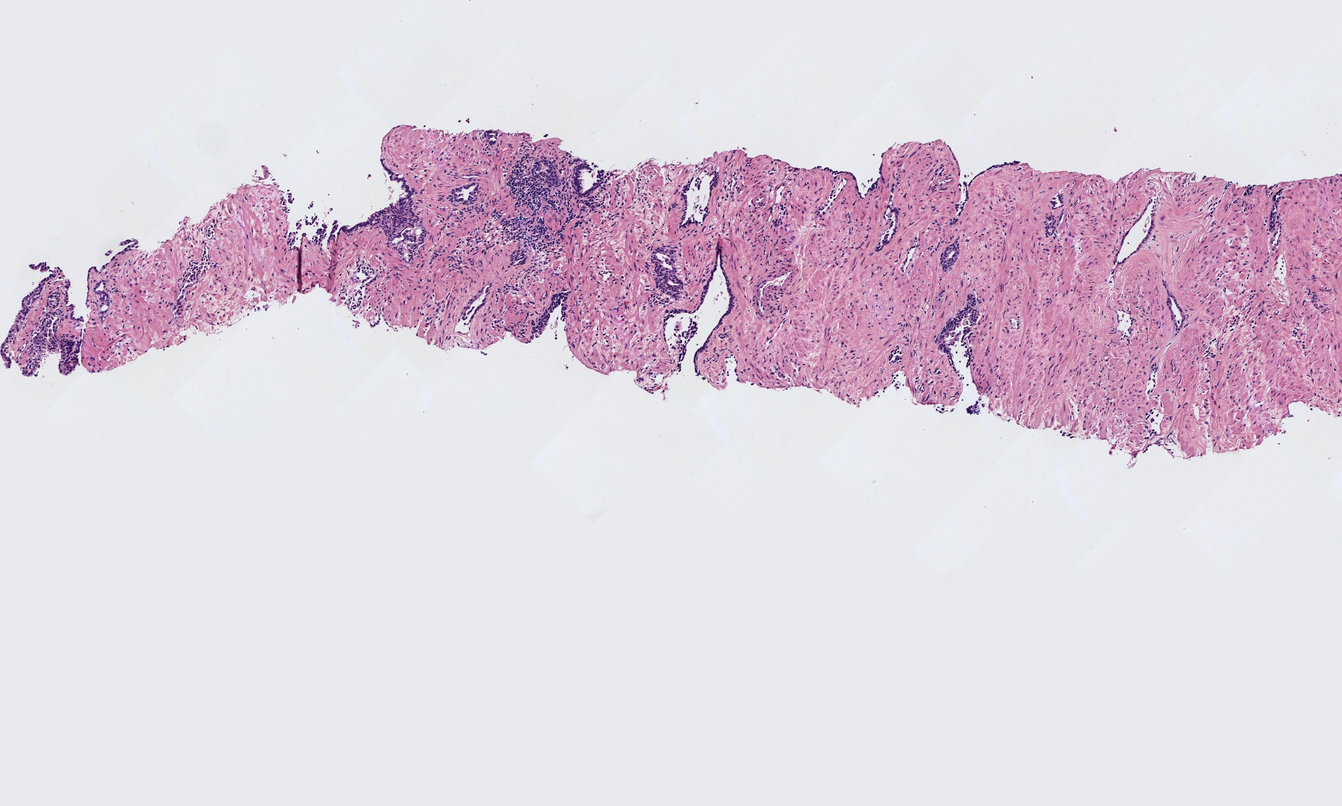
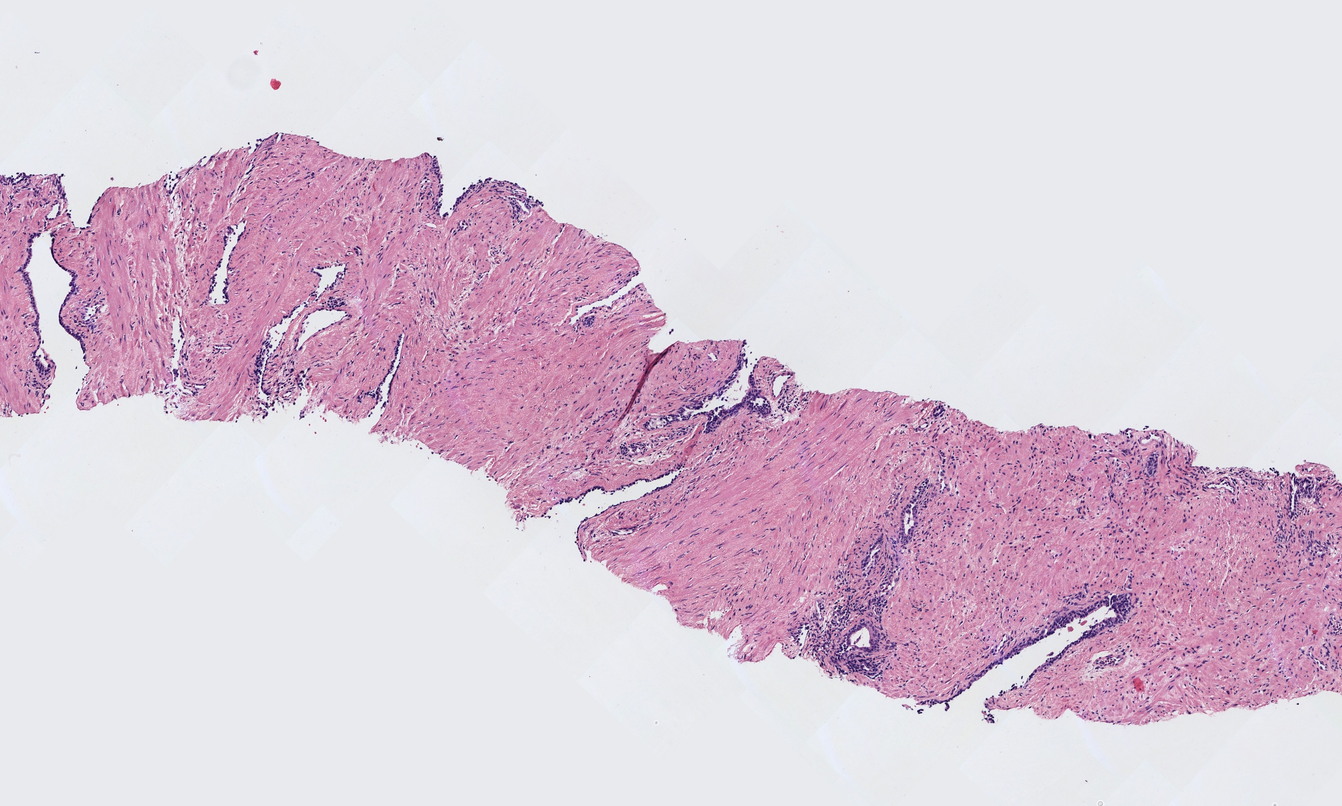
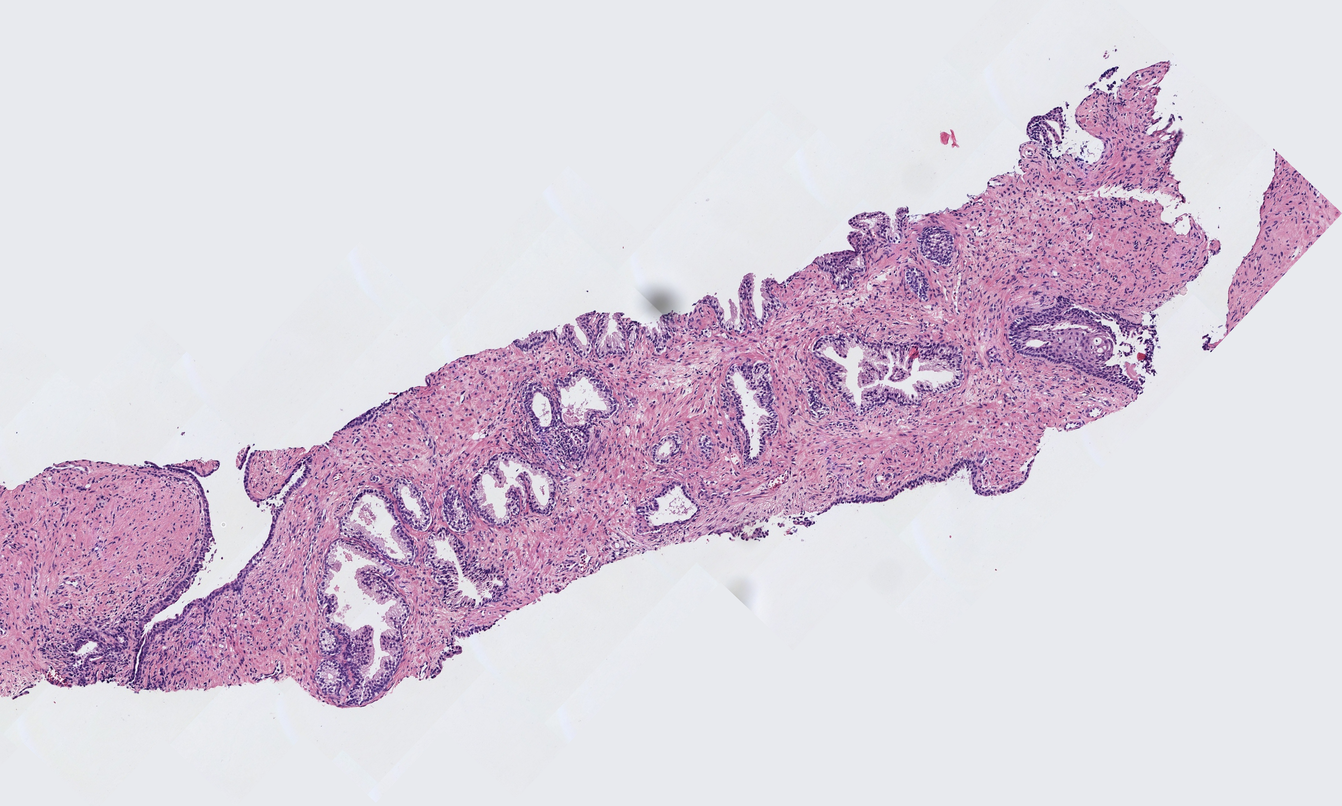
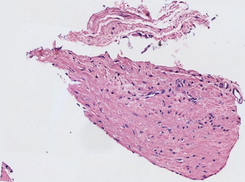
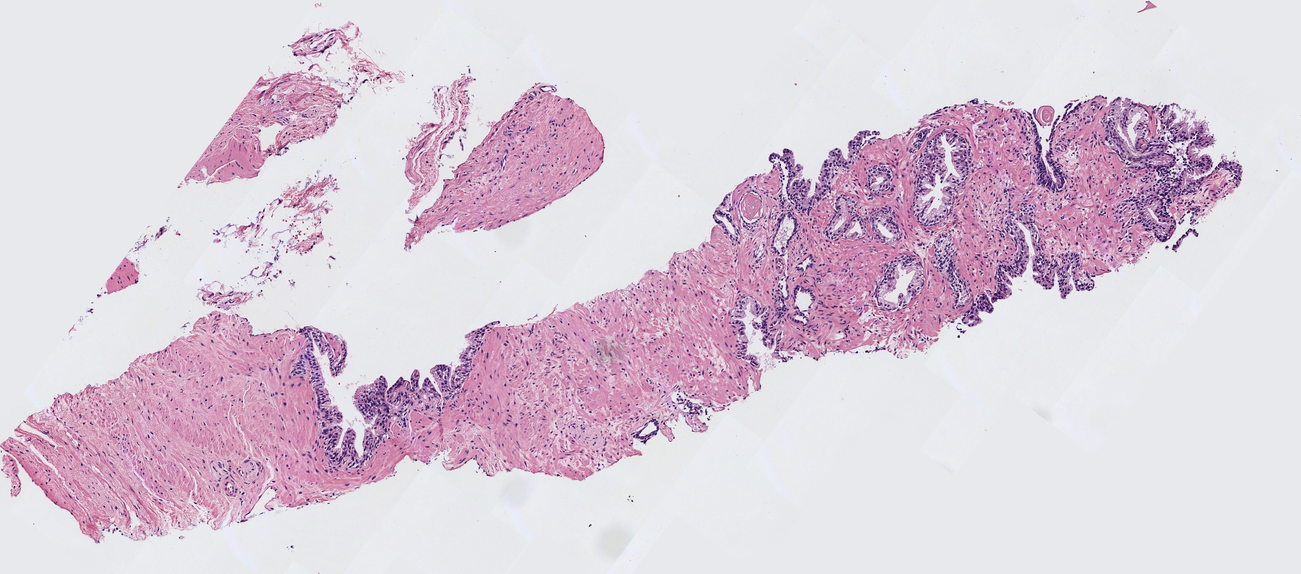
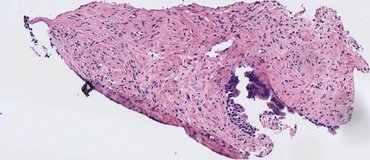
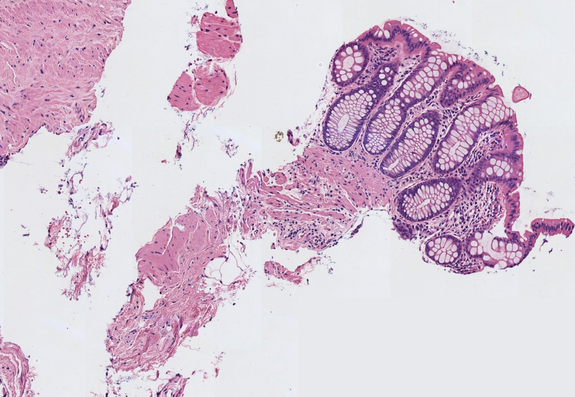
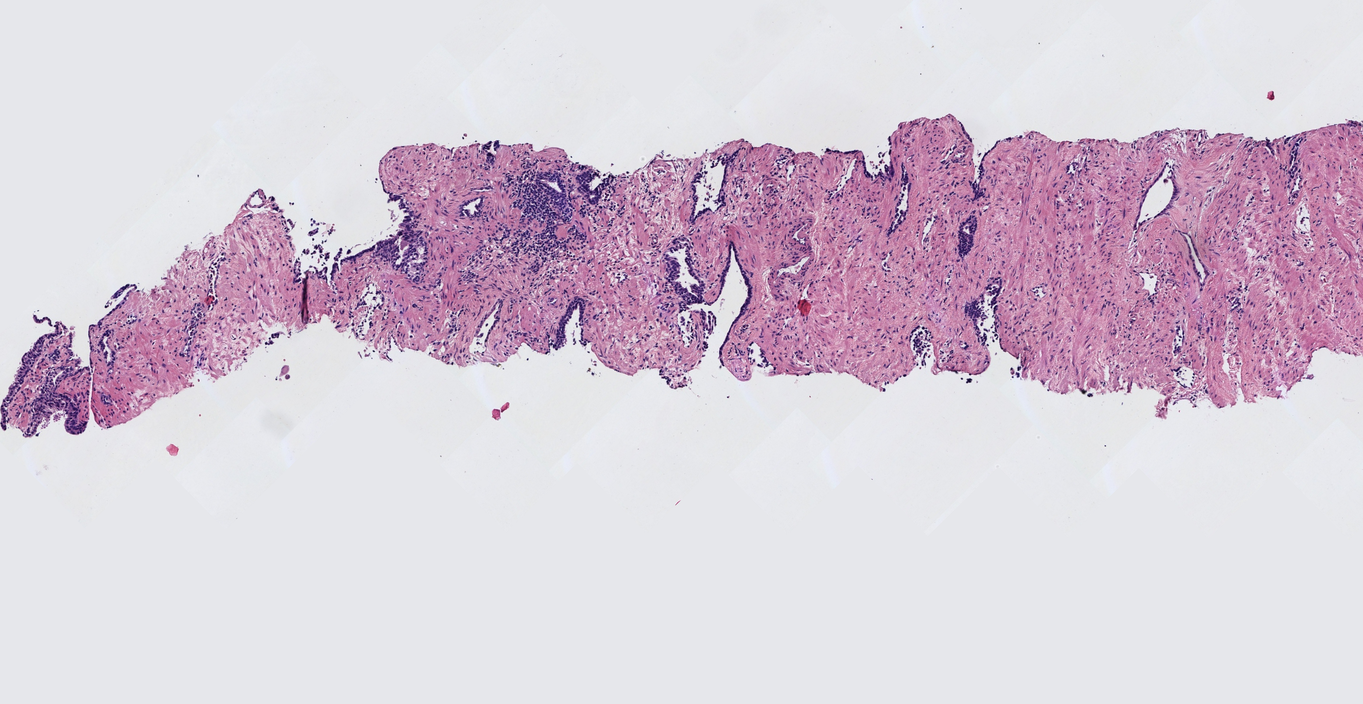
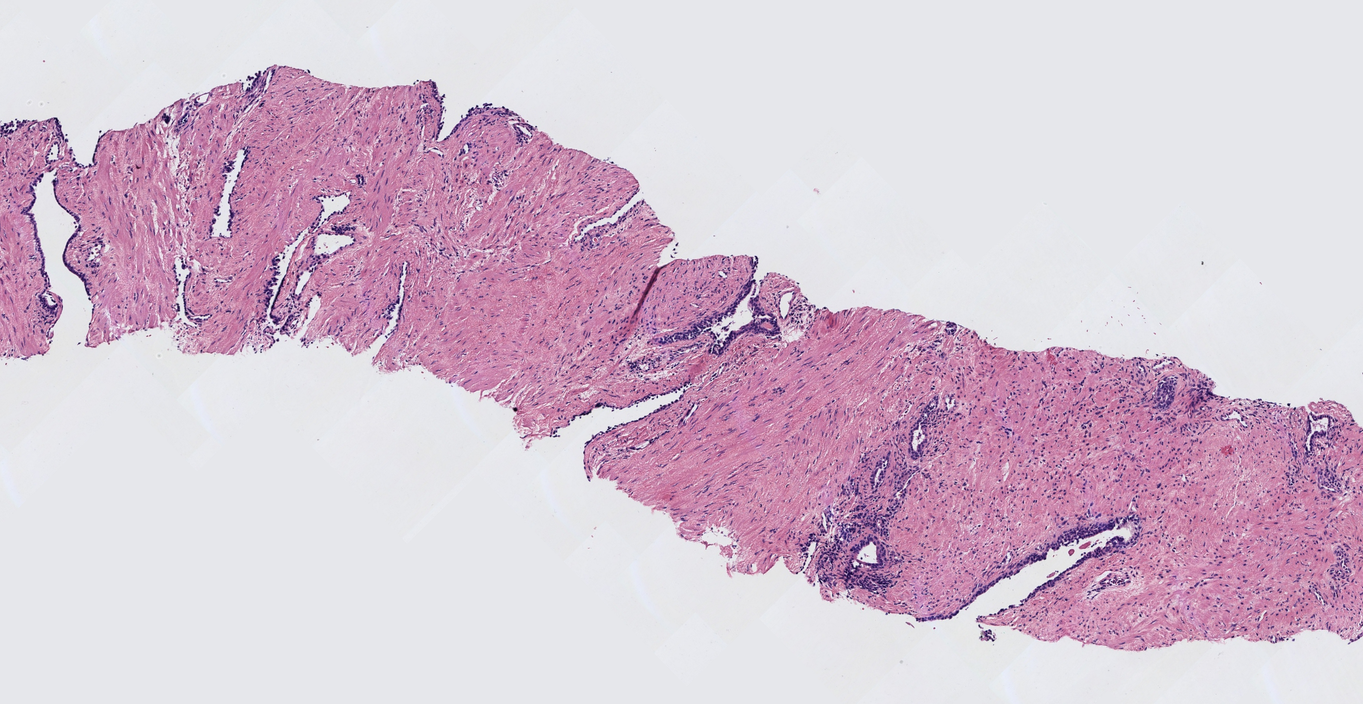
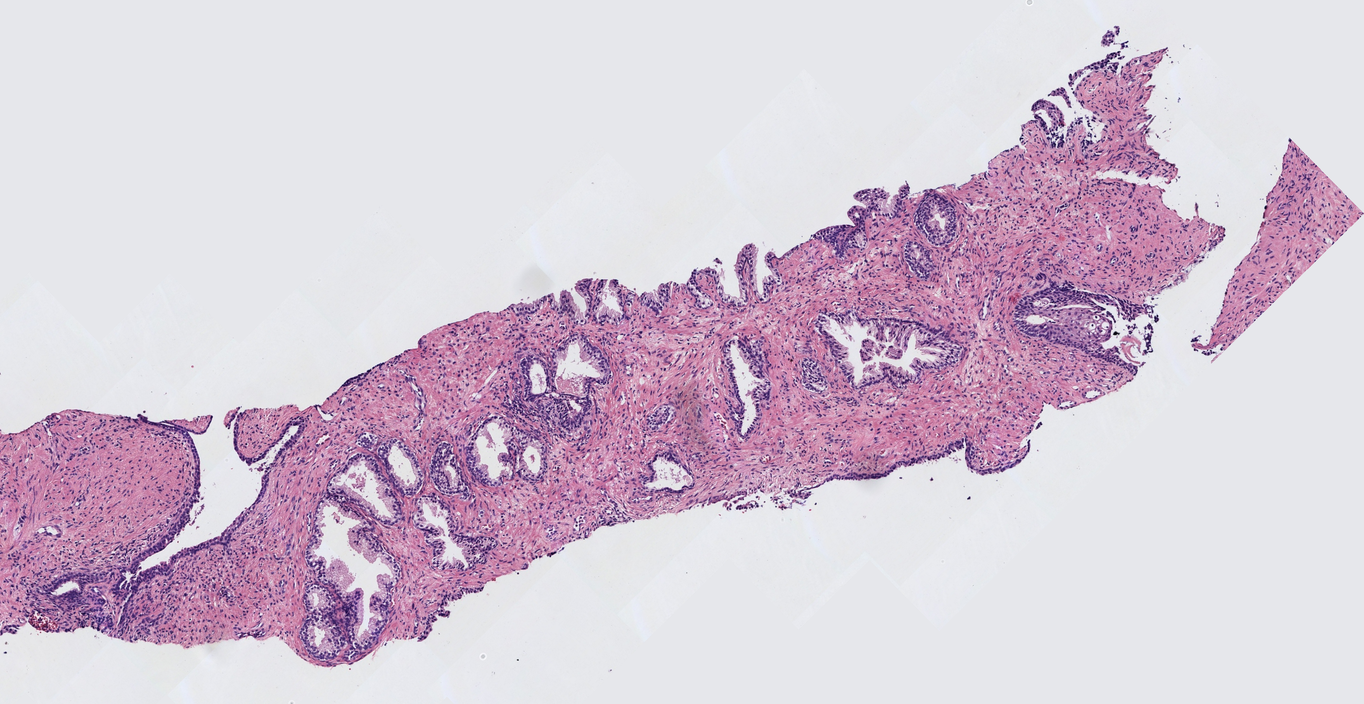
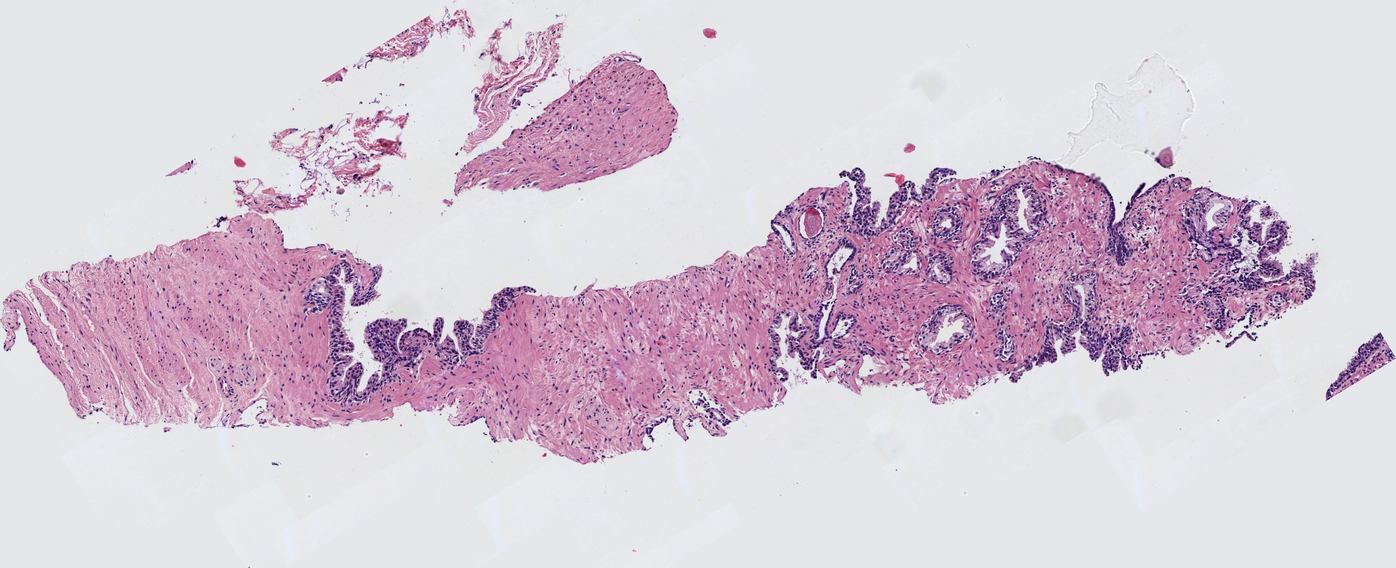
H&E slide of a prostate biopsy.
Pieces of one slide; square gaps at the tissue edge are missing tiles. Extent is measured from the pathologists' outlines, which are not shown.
Benign prostatic tissue; no carcinoma.